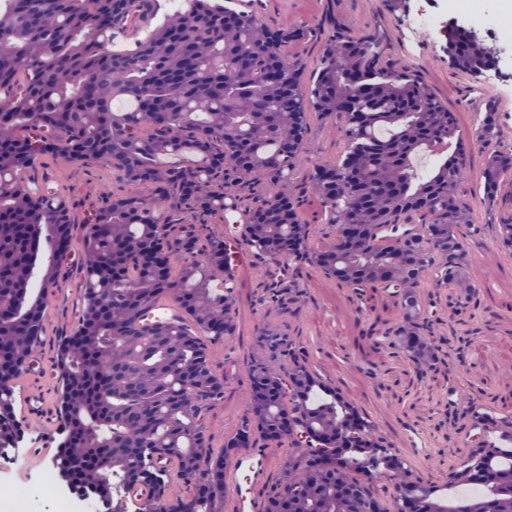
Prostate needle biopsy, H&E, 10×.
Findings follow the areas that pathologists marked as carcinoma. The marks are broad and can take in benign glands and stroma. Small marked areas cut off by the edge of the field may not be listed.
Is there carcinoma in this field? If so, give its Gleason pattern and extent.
Yes: adenocarcinoma, Gleason pattern 4.
Pattern 4 in about 75% of the tissue.
There is a cribriform component.